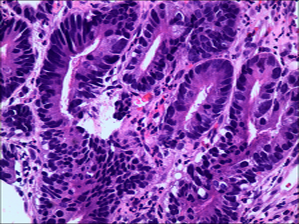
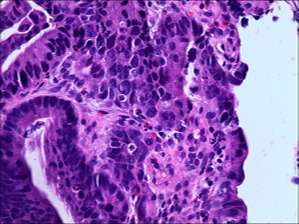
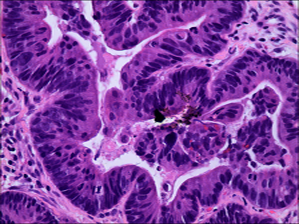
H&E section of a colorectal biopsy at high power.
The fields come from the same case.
Diagnosis: adenocarcinoma.